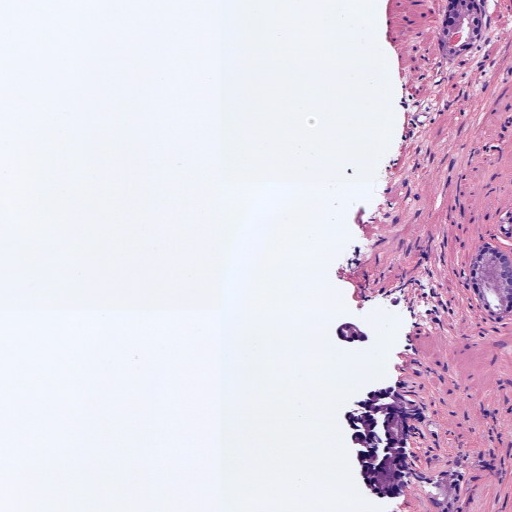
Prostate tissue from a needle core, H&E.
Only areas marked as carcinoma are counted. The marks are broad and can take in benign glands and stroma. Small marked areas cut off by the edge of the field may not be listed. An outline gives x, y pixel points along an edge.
Prostatic adenocarcinoma, Gleason pattern 3 in about 10% of the tissue.
Pattern 3:
511,183 504,198 456,255 456,287 472,331 498,351 511,351